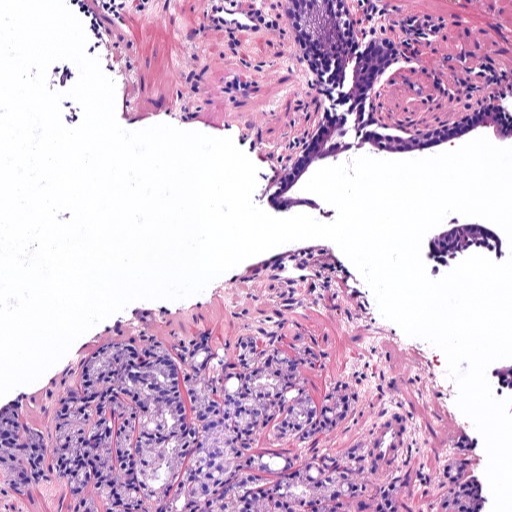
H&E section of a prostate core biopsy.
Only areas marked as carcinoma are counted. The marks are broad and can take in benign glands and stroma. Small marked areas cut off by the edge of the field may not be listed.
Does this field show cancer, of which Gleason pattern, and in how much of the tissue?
Yes: adenocarcinoma, Gleason pattern 4.
Pattern 4 in about 30% of the tissue.